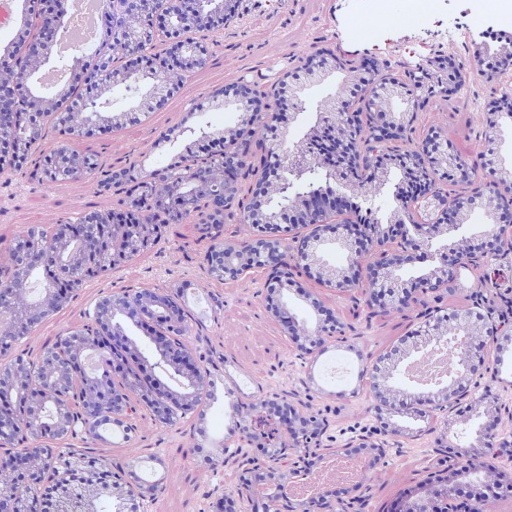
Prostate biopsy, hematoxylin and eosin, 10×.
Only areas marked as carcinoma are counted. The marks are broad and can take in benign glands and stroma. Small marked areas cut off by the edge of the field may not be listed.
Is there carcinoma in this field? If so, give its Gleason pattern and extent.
Yes: adenocarcinoma of the prostate, Gleason pattern 3.
Pattern 3 in nearly all of the tissue.